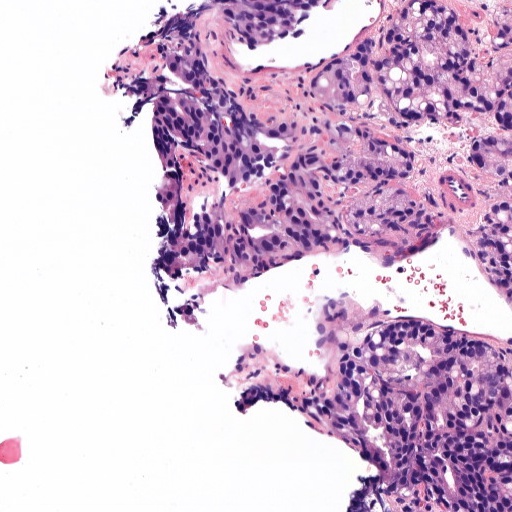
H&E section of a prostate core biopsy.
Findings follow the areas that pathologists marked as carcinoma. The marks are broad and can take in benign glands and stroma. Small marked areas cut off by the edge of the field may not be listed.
Adenocarcinoma of the prostate, Gleason pattern 4 in about 35% of the tissue.
No cribriform glands.